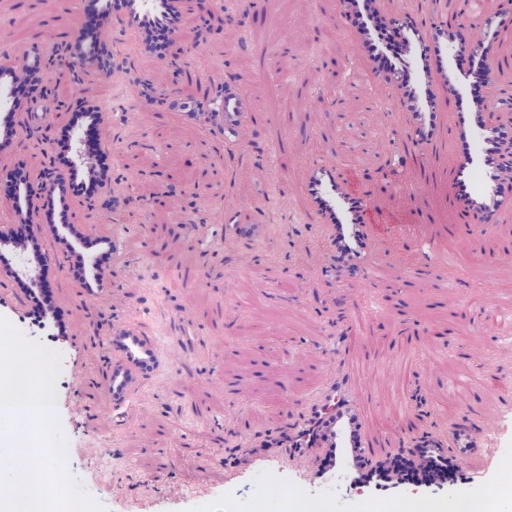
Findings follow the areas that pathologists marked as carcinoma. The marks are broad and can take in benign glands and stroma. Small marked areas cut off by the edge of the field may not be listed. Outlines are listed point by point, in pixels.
Prostate tissue from a needle core, H&E.
Benign prostatic tissue; no carcinoma.